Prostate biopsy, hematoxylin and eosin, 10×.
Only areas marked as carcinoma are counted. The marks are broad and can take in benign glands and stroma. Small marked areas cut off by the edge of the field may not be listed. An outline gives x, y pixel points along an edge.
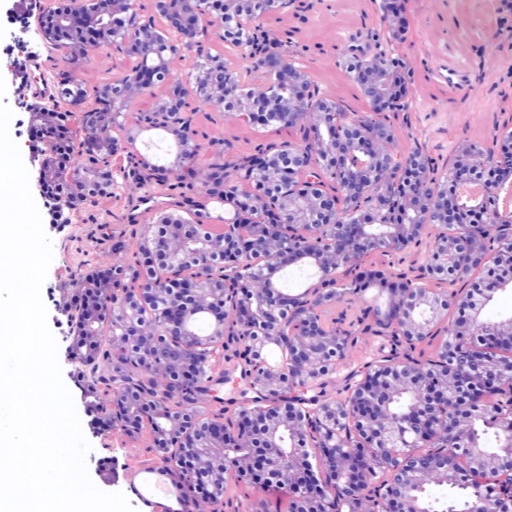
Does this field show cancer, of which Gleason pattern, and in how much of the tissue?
Yes: prostatic adenocarcinoma, Gleason pattern 4.
Pattern 4 in nearly all of the tissue.
No cribriform glands.
Pattern 4:
(39, 0) (91, 419) (204, 511) (511, 511) (511, 314) (486, 318) (511, 292) (511, 0)